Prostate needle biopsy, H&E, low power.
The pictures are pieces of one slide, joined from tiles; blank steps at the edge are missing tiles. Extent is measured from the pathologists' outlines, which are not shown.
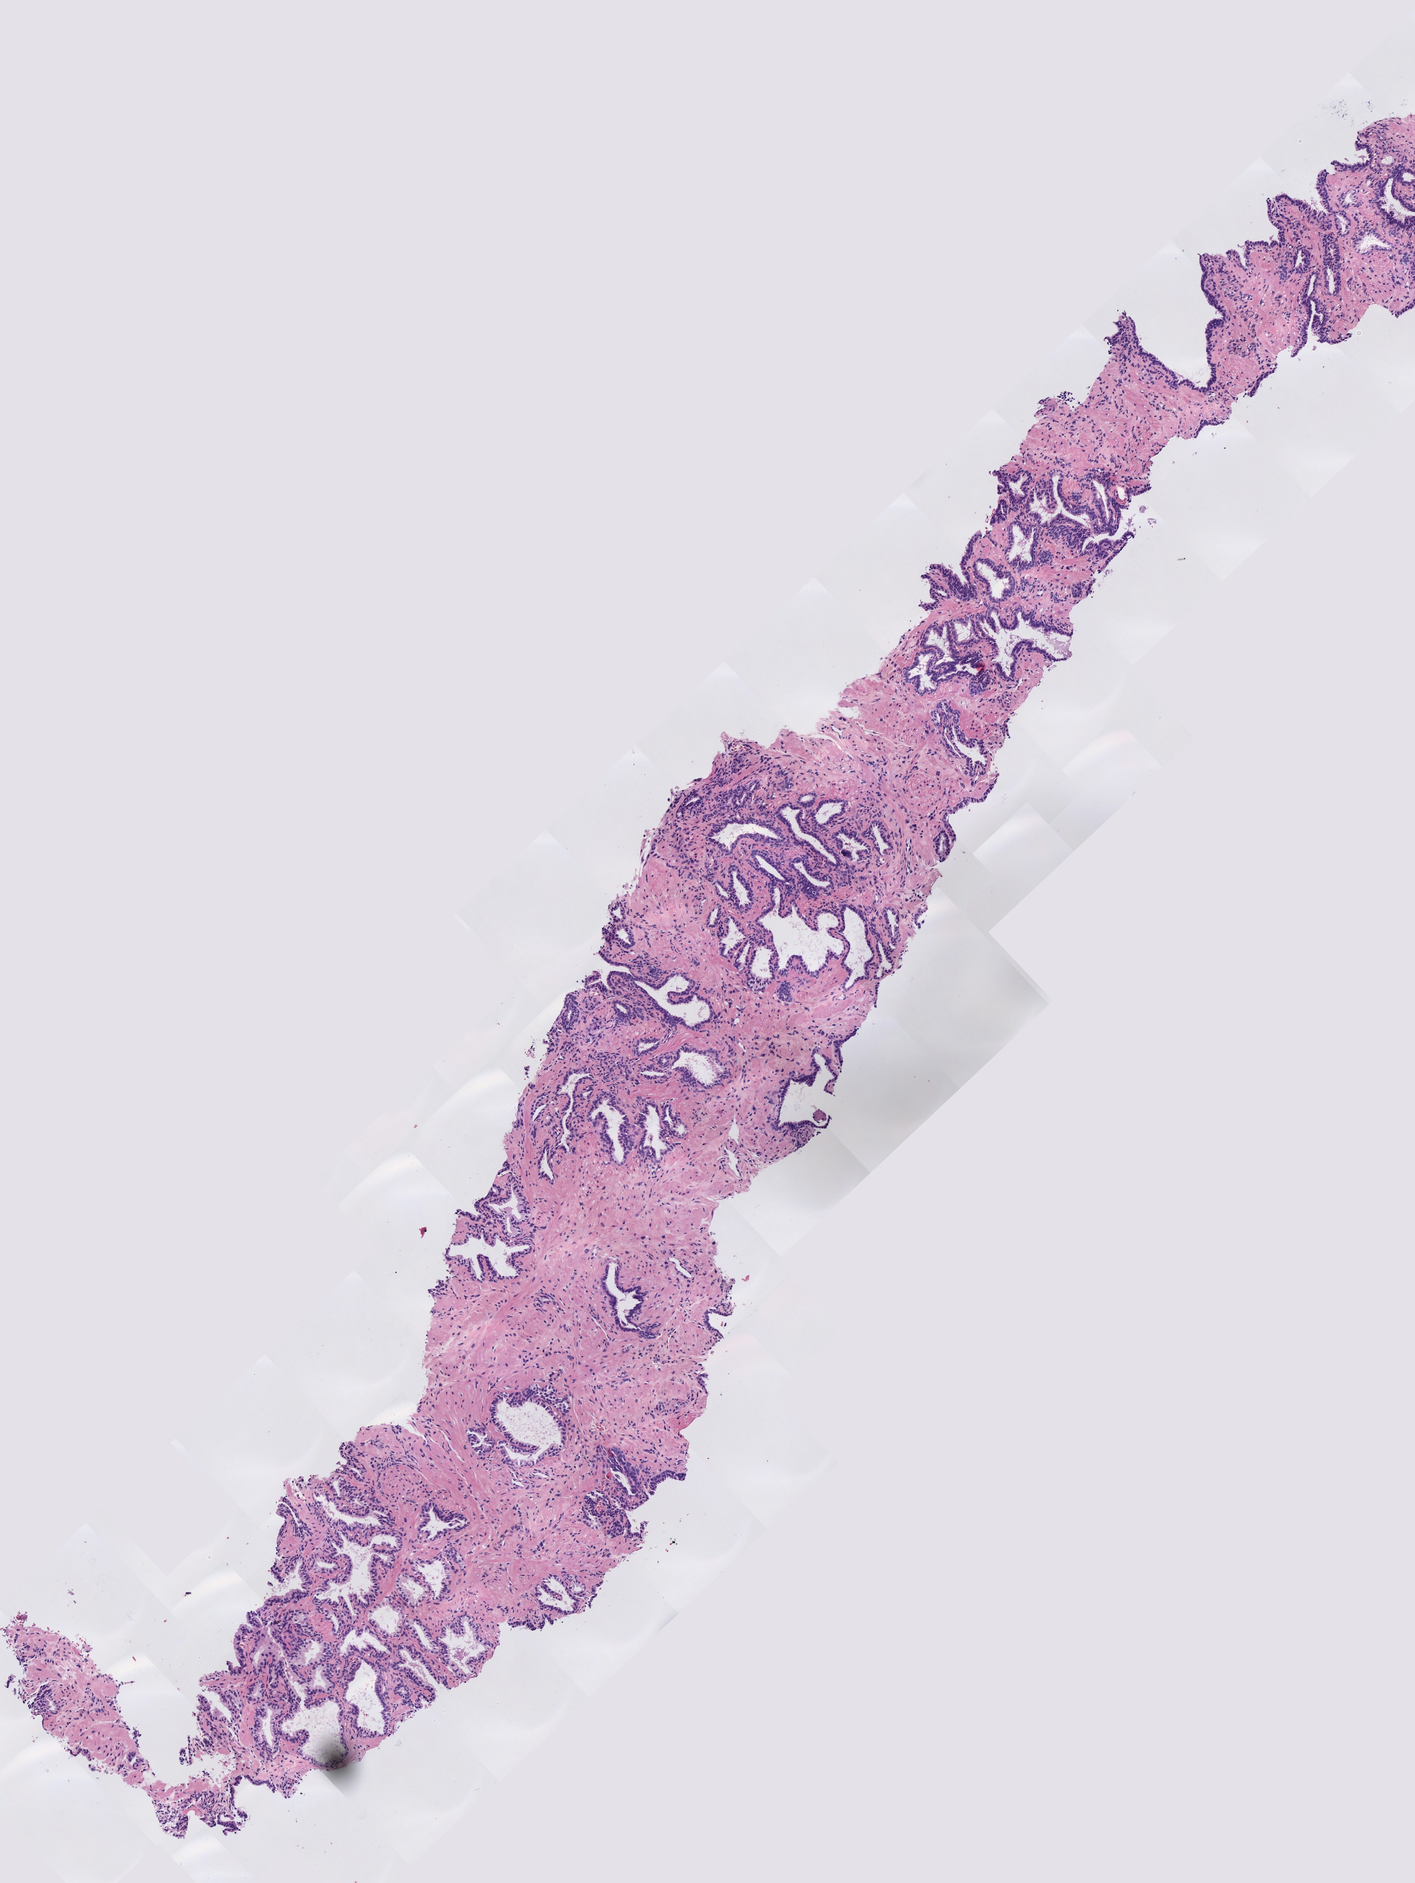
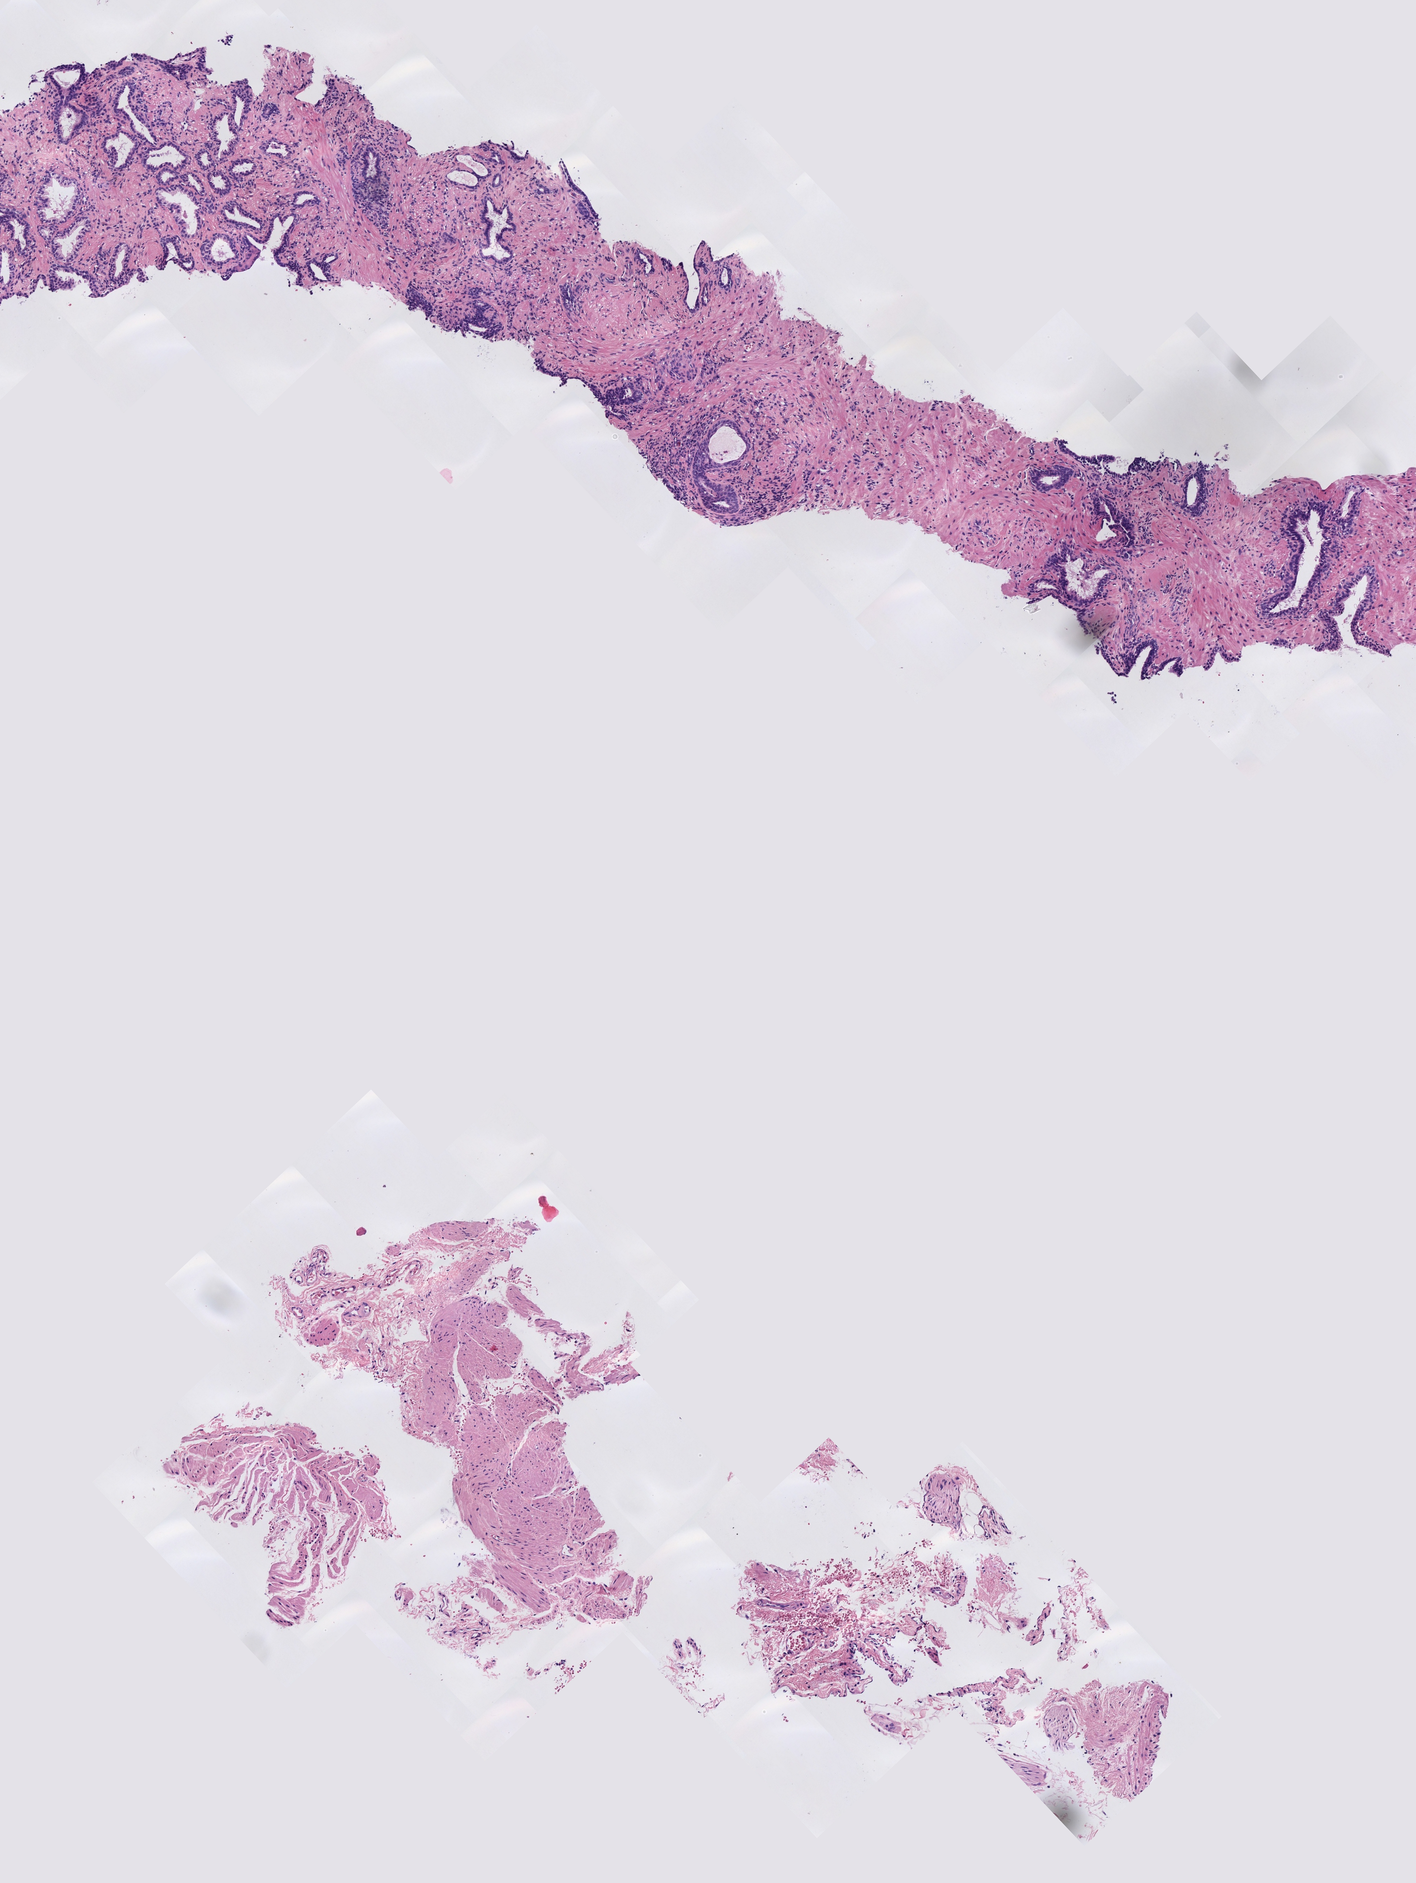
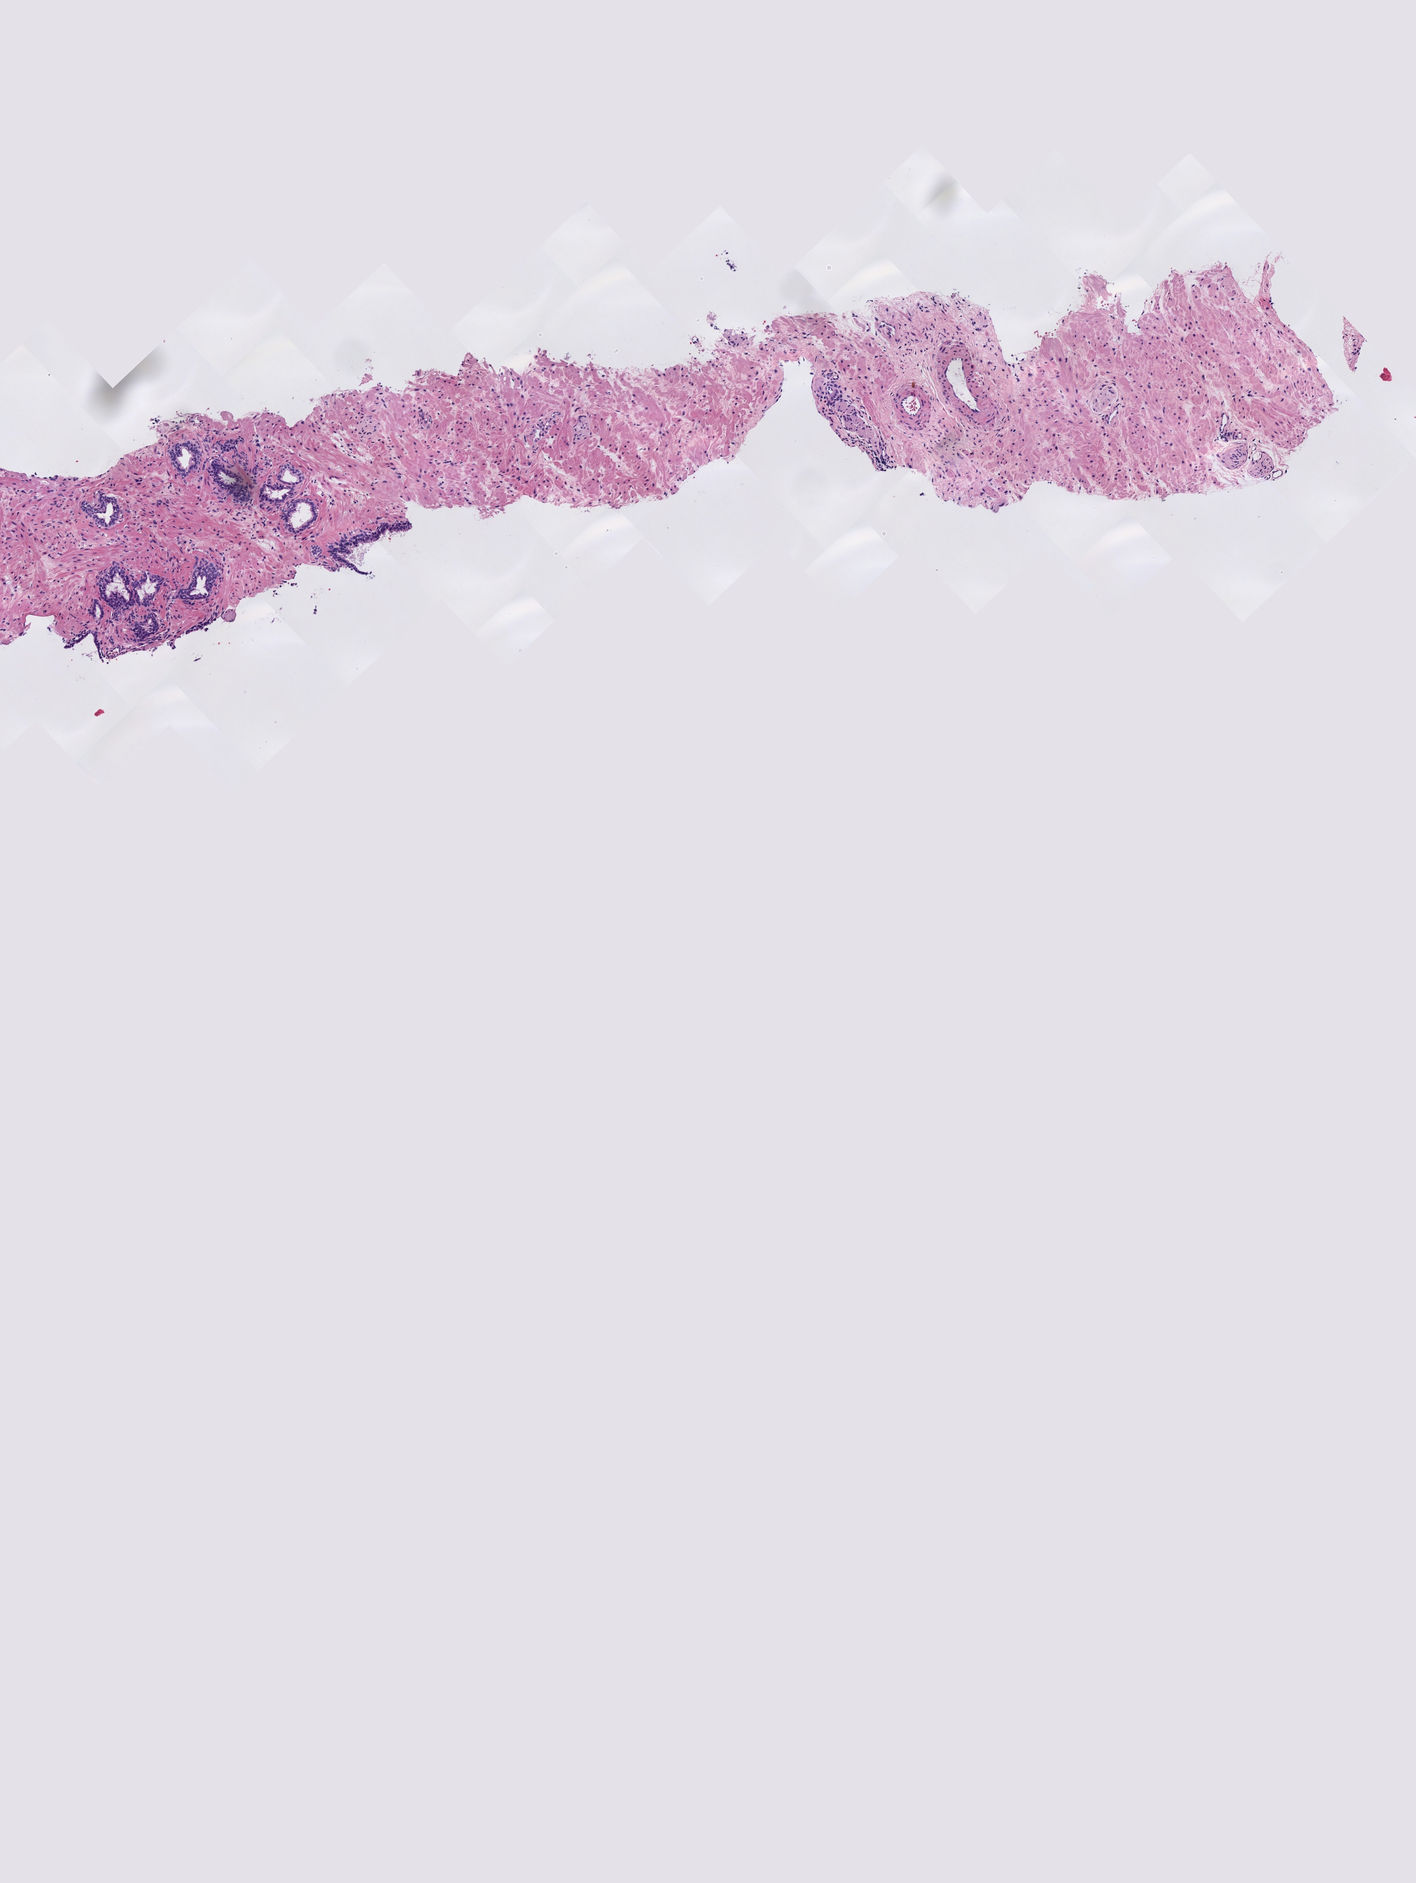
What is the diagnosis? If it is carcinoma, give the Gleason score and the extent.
Diagnosis: benign prostatic tissue, negative for malignancy.